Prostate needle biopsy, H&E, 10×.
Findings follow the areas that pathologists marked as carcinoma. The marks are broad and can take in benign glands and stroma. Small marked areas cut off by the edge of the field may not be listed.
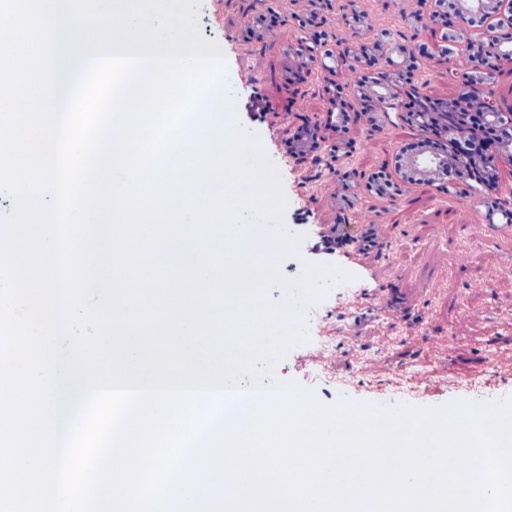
Diagnosis: prostatic adenocarcinoma
Gleason pattern 4: about 65% of the tissue
Cribriform pattern: absent.